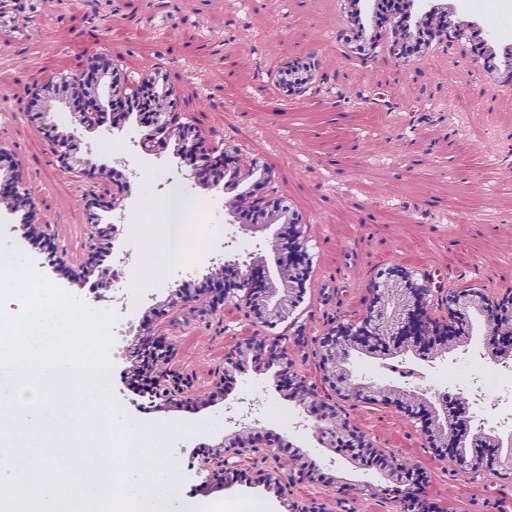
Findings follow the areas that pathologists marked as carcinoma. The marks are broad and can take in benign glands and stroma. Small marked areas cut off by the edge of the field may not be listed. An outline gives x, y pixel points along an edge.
Prostate biopsy, hematoxylin and eosin, 10×.
No carcinoma. Benign prostate.